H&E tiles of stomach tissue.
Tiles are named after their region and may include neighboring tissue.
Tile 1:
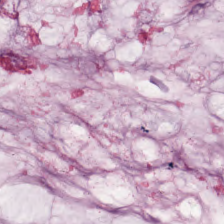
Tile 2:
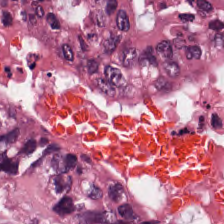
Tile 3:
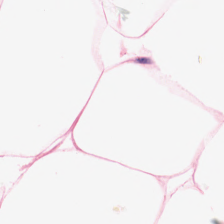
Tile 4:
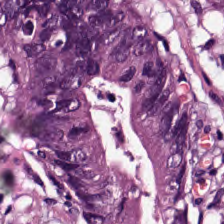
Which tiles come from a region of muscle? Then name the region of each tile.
None of them.
Tile 1: mucus.
Tile 2: tumor epithelium.
Tile 3: adipose tissue.
Tile 4: tumor epithelium.